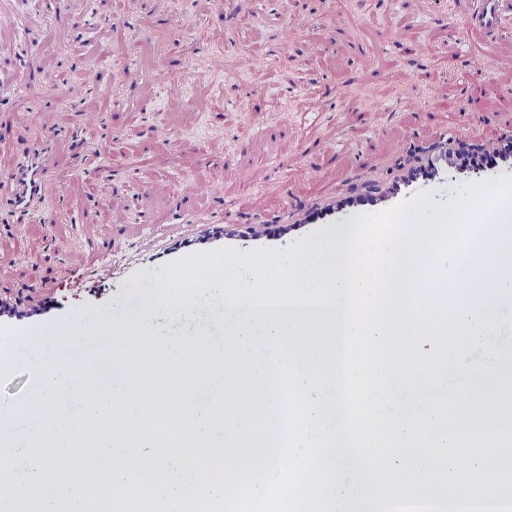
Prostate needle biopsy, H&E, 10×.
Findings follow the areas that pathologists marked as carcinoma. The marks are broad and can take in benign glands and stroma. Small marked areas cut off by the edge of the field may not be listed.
No carcinoma. Benign prostate.